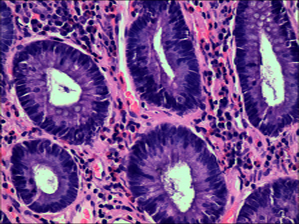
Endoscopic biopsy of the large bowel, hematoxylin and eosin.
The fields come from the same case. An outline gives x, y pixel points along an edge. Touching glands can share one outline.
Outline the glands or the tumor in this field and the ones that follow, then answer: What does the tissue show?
Epithelium in the picture above:
(0, 0) (0, 99) (3, 102) (5, 101) (5, 75) (2, 66) (4, 62) (4, 53) (7, 51) (12, 40) (12, 23) (9, 9) (3, 1)
(16, 146) (11, 156) (12, 177) (18, 197) (31, 209) (55, 211) (75, 198) (76, 167) (64, 150) (55, 144) (51, 146) (48, 140)
(29, 44) (14, 61) (18, 97) (28, 115) (71, 143) (91, 144) (92, 131) (103, 123) (109, 95) (97, 66) (87, 55) (64, 43)
(134, 0) (135, 10) (142, 15) (130, 29) (127, 62) (137, 89) (147, 101) (173, 107) (178, 114) (203, 108) (198, 63) (176, 0)
(137, 140) (128, 176) (140, 205) (158, 223) (212, 223) (226, 190) (215, 157) (186, 129) (166, 124)
(240, 0) (235, 38) (246, 112) (264, 134) (275, 136) (298, 120) (298, 45) (279, 0)
(298, 180) (274, 183) (272, 194) (268, 188) (255, 190) (247, 197) (236, 223) (298, 223)
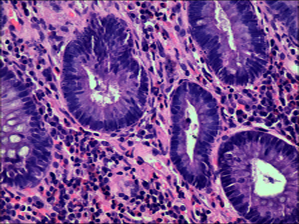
Epithelium in the picture above:
(0, 60) (0, 182) (23, 186) (45, 168) (50, 144) (24, 86)
(104, 18) (66, 47) (63, 89) (69, 110) (81, 123) (114, 130) (140, 117) (147, 77) (131, 59) (125, 22)
(180, 85) (173, 97) (171, 110) (174, 125) (170, 153) (171, 159) (184, 177) (202, 188) (209, 184) (211, 166) (206, 148) (216, 134) (217, 107) (215, 99) (195, 83)
(190, 0) (190, 23) (215, 72) (229, 84) (252, 81) (265, 60) (264, 33) (256, 28) (249, 0)
(233, 136) (218, 157) (222, 184) (233, 205) (256, 223) (298, 223) (298, 151) (262, 132)
(266, 0) (270, 6) (279, 11) (281, 19) (286, 22) (293, 36) (298, 39) (298, 0)
Low-grade intraepithelial neoplasia.